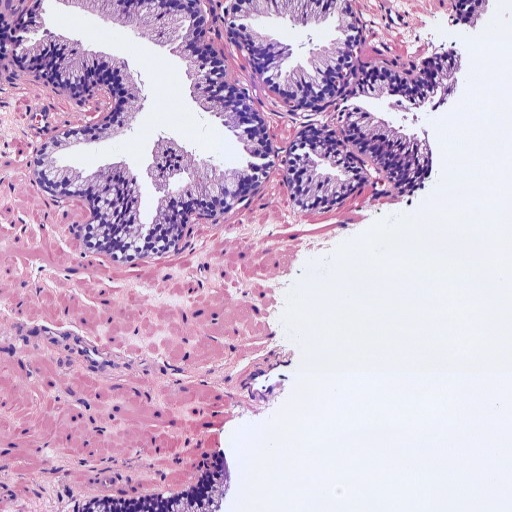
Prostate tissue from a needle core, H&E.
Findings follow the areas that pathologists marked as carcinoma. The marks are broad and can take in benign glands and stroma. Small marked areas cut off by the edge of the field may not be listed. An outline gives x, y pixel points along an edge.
No carcinoma. Benign prostate.